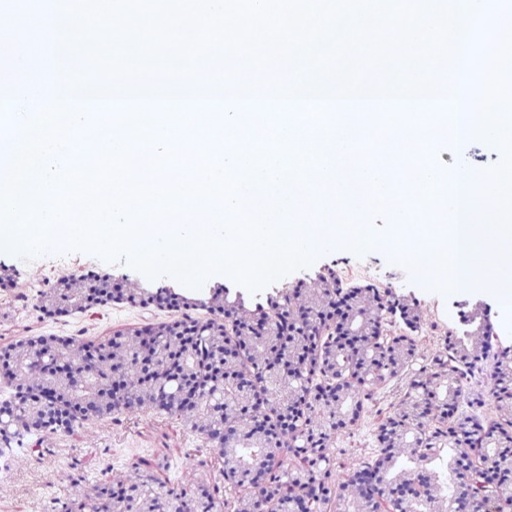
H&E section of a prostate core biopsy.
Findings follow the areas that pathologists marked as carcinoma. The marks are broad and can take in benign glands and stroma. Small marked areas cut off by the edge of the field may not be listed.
Adenocarcinoma of the prostate, Gleason pattern 4 in nearly all of the tissue.
No cribriform glands.